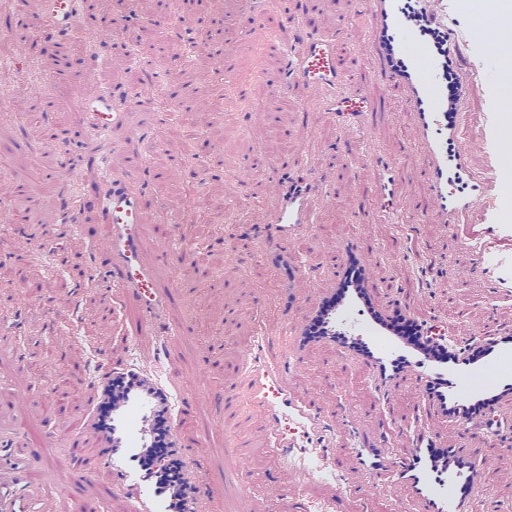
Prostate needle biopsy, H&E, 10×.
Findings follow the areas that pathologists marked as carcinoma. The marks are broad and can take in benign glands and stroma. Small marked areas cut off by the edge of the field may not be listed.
No carcinoma. Benign prostate.